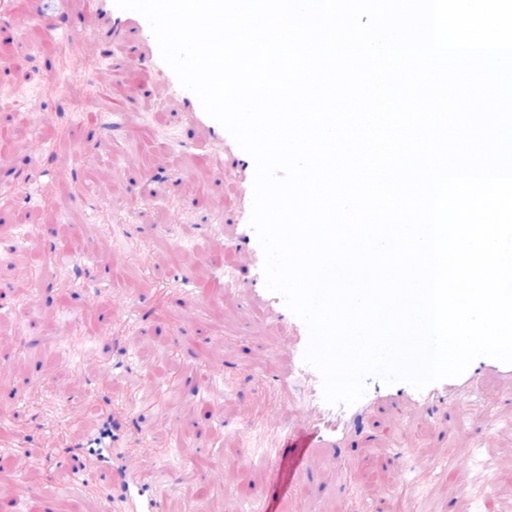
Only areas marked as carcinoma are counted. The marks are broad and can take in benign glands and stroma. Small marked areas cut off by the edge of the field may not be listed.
Prostate tissue from a needle core, H&E.
Adenocarcinoma of the prostate, Gleason pattern 3 in under 5% of the tissue.